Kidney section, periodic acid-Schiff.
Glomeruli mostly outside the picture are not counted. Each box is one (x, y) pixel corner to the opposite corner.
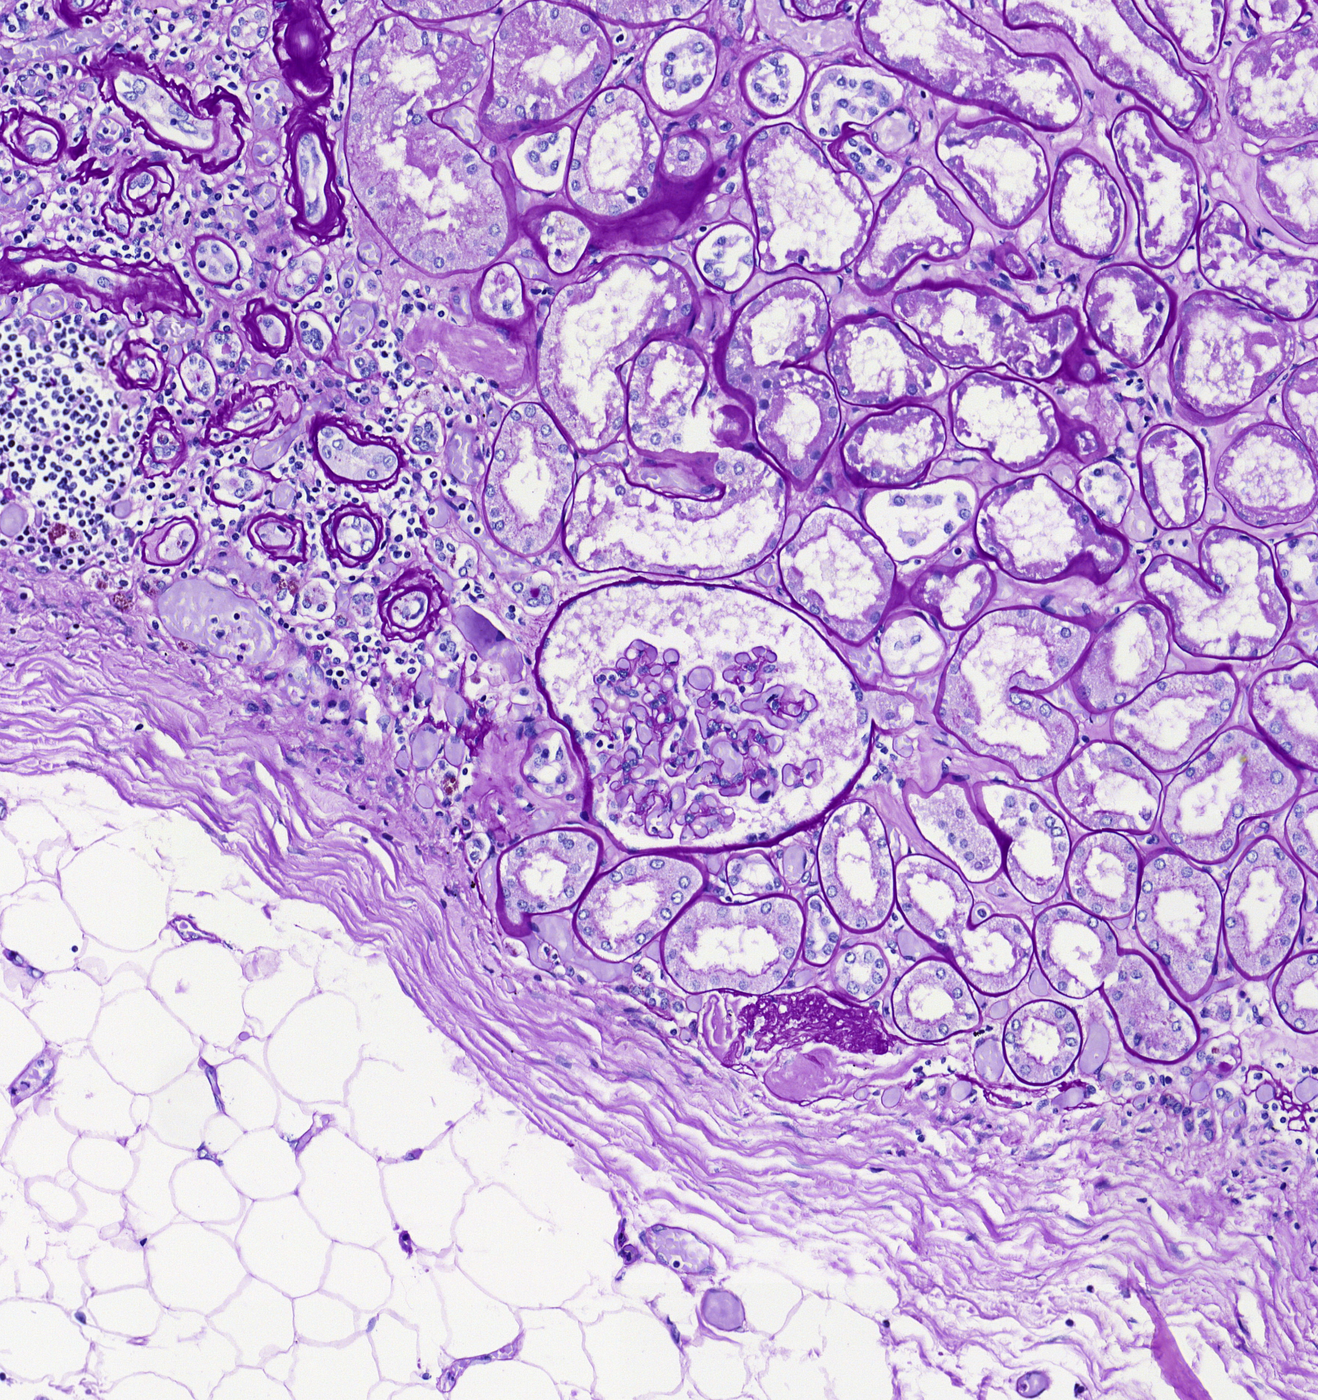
One normal glomerulus.
Normal:
- (538, 577) to (889, 852)